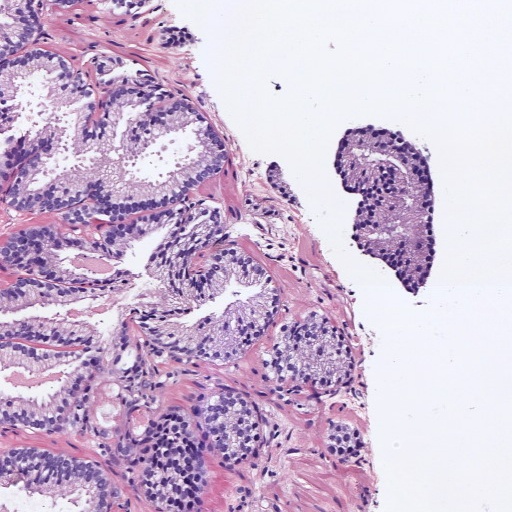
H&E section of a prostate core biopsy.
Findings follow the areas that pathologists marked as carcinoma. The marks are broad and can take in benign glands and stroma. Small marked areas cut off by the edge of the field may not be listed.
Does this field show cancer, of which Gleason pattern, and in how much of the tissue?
Yes: adenocarcinoma of the prostate, Gleason pattern 3.
Pattern 3 in nearly all of the tissue.